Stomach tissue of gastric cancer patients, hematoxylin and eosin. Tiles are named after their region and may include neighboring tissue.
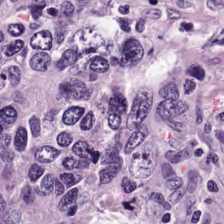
Tissue class: tumor epithelium.
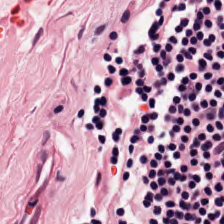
Tissue class: lymphocyte aggregate.
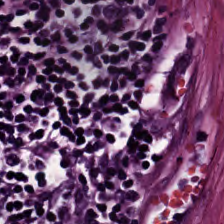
Tissue class: lymphocyte aggregate.
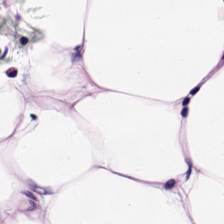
Tissue class: adipose tissue.
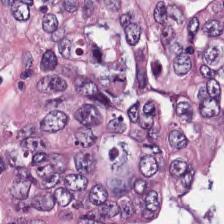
Tissue class: tumor epithelium.
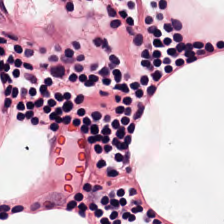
Tissue class: lymphocyte aggregate.
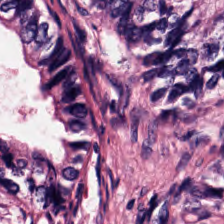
Tissue class: tumor epithelium.
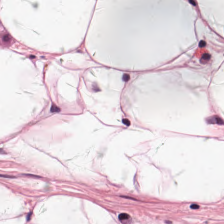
Tissue class: adipose tissue.